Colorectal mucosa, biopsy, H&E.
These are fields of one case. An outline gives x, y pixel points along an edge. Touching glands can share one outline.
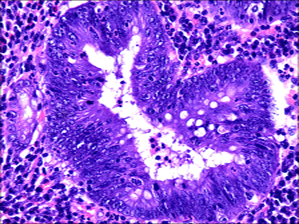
Glands in the picture above:
62,15 47,40 42,143 78,190 145,219 254,213 283,139 259,64 178,77 150,0 88,0
204,0 215,15 252,27 277,20 298,6 298,0
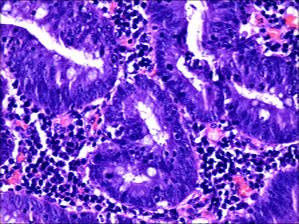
Glands in the picture above:
0,0 0,11 33,19 66,46 103,61 100,67 76,64 47,49 24,28 0,24 0,67 8,66 15,73 18,94 47,113 59,114 107,93 119,57 113,27 89,0
0,75 0,165 7,159 8,155 11,153 13,148 12,136 8,131 8,128 1,117 2,107 1,103 4,96 7,93 7,81
0,190 0,223 131,223 130,218 119,214 68,211 28,193
138,74 132,84 123,79 107,103 104,124 124,130 88,154 89,179 127,205 168,209 196,186 194,157 171,98
147,0 156,72 193,119 229,120 265,142 298,140 298,66 238,35 248,0 206,0 202,46 219,64 215,81 205,60 190,64 185,0
298,166 280,171 245,213 225,223 298,223
Impression: high-grade dysplasia (intraepithelial neoplasia).